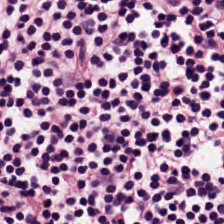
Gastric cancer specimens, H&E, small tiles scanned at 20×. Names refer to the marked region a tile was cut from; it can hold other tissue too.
Region of lymphocyte aggregate.